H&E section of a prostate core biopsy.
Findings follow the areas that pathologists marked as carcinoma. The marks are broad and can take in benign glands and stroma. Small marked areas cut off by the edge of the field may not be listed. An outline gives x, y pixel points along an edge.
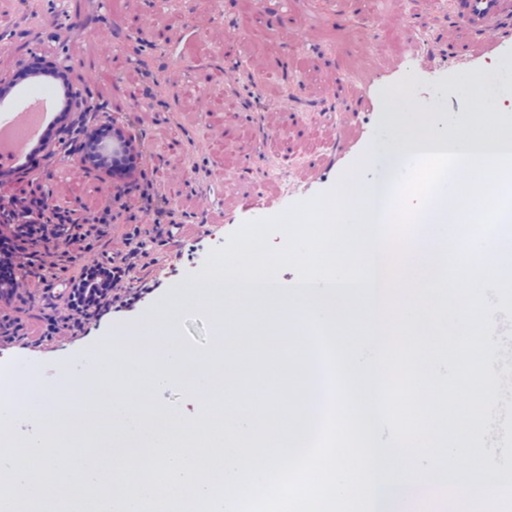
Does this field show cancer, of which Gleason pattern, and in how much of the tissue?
Benign prostatic tissue; no carcinoma.